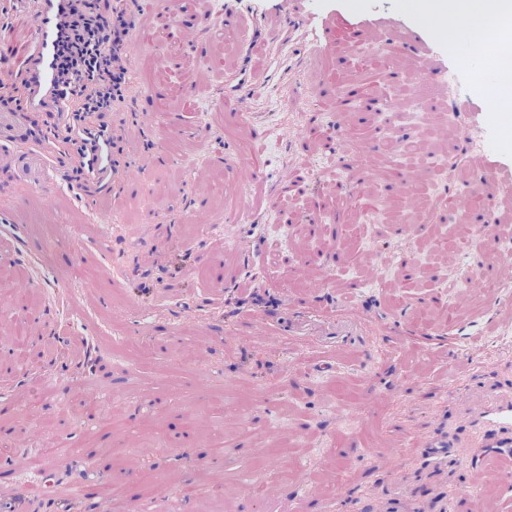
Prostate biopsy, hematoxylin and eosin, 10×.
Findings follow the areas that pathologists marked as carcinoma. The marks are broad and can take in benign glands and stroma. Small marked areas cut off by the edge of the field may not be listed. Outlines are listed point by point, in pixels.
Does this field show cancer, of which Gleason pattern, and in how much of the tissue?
Benign prostatic tissue; no carcinoma.